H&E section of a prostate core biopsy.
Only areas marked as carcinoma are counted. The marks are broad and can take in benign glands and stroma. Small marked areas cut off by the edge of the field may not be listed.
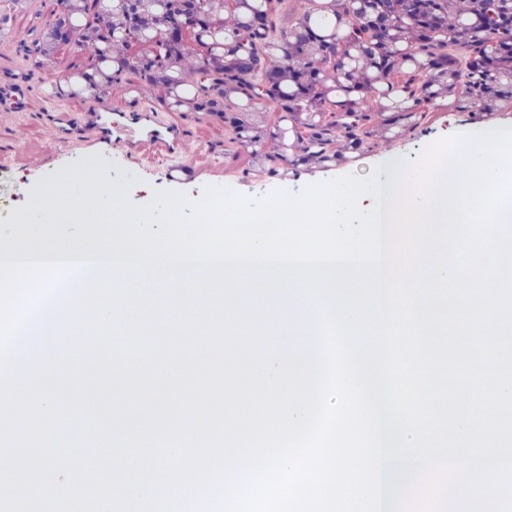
Adenocarcinoma of the prostate, Gleason pattern 4 in about 80% of the tissue.